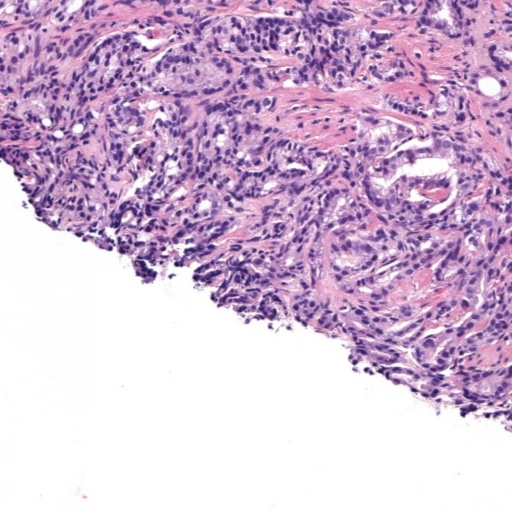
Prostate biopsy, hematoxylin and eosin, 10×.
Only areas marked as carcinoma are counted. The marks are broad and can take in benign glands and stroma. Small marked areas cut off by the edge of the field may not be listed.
Adenocarcinoma of the prostate, Gleason pattern 4 in about 35% of the tissue.
No cribriform glands.